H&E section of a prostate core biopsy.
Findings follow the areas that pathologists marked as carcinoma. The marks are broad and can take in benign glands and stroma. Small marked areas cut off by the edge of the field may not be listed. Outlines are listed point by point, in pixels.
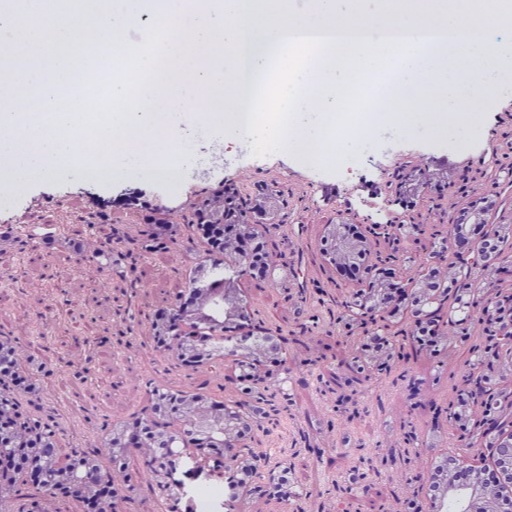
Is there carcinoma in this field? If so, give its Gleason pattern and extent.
Yes: adenocarcinoma of the prostate, Gleason pattern 4.
Pattern 4 in about 90% of the tissue.
Pattern 4:
511,169 423,186 378,235 250,191 0,244 0,511 200,511 194,483 223,485 217,511 511,511